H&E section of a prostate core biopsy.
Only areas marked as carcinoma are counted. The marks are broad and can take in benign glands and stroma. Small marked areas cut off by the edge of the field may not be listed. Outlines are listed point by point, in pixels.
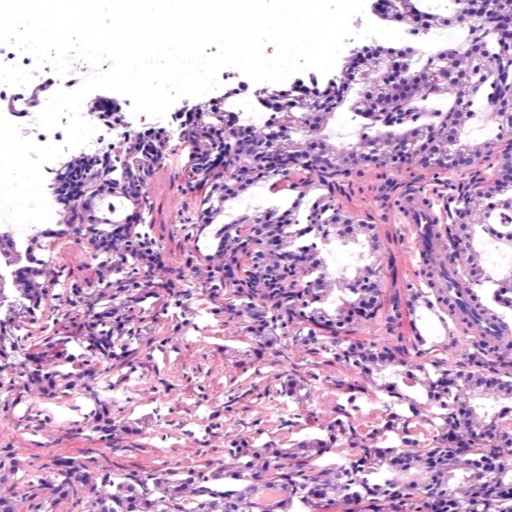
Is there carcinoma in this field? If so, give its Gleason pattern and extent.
Yes: prostatic adenocarcinoma, Gleason pattern 4.
Pattern 4 in about 5% of the tissue.
Pattern 4:
511,21 454,83 430,130 438,157 465,181 448,226 460,252 460,287 511,344 511,267 491,273 482,241 511,249